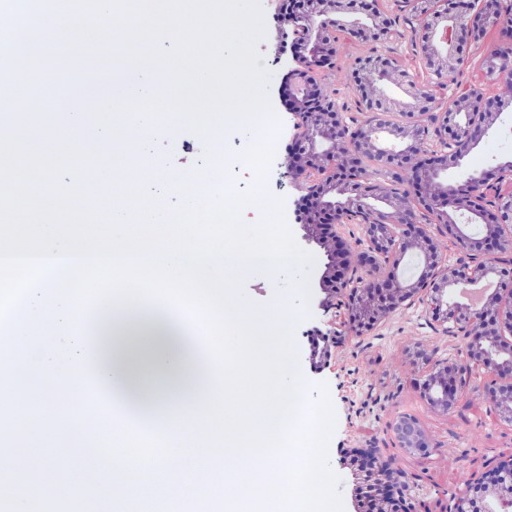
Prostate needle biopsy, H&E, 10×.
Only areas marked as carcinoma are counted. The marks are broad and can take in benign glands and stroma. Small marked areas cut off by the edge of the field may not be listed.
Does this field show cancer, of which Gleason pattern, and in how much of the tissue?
Yes: prostatic adenocarcinoma, Gleason pattern 3.
Pattern 3 in about 75% of the tissue.